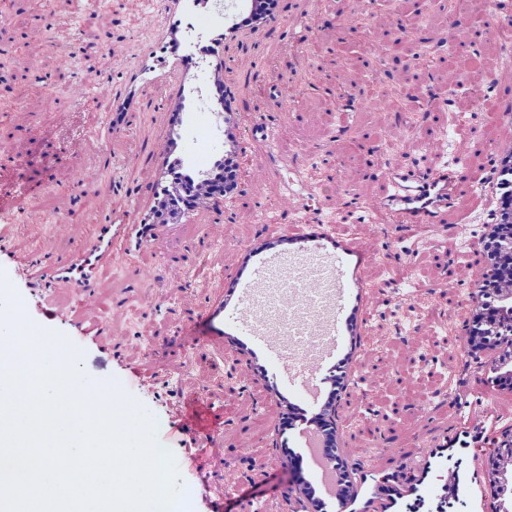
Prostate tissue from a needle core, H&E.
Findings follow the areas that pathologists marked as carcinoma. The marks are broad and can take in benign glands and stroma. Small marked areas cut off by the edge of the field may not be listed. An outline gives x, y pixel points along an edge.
No carcinoma. Benign prostate.